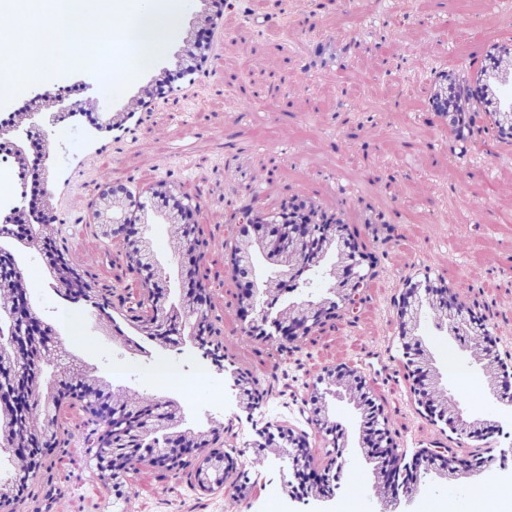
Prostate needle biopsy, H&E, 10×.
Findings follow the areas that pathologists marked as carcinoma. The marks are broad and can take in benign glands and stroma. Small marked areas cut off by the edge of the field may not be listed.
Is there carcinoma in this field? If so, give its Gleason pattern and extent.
No carcinoma. Benign prostate.